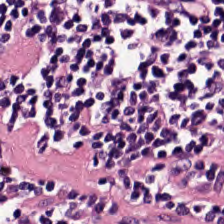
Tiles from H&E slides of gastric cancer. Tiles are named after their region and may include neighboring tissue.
Tissue type: lymphocyte aggregate.
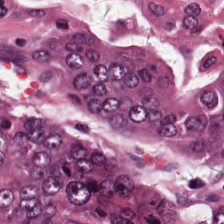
Tissue type: tumor epithelium.